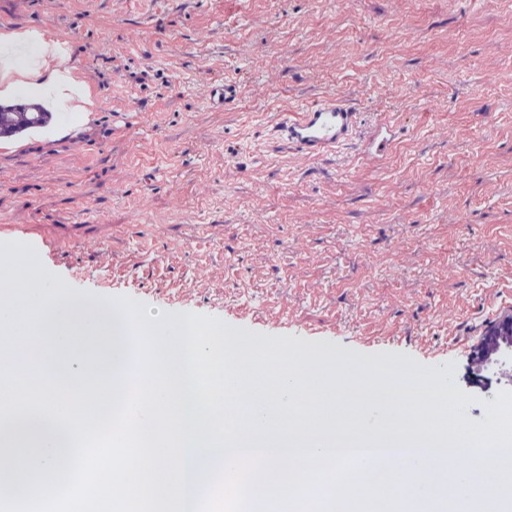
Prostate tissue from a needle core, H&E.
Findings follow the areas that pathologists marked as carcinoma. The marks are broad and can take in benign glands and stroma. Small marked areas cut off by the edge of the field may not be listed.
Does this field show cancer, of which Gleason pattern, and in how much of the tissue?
Yes: adenocarcinoma of the prostate, Gleason pattern 4.
Pattern 4 in under 5% of the tissue.